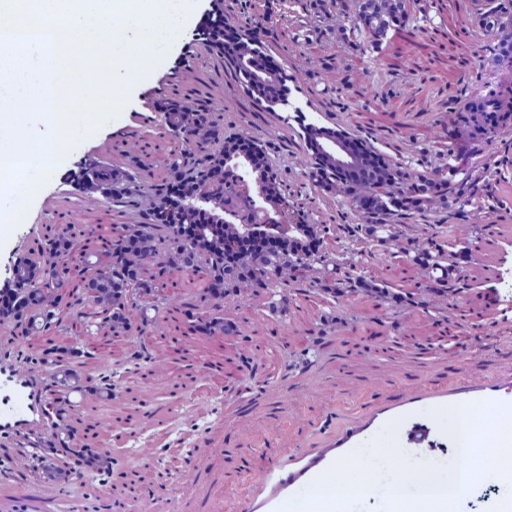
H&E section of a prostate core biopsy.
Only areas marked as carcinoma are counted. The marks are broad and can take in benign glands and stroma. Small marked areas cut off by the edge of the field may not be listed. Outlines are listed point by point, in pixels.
Adenocarcinoma of the prostate, Gleason pattern 5 in under 5% of the tissue.
Pattern 5:
432,306 430,302 424,297 409,293 406,290 400,289 395,284 382,279 381,277 378,277 373,274 371,275 370,273 356,273 354,275 353,274 345,283 330,283 329,280 317,280 316,282 311,283 311,292 328,300 337,300 338,303 336,306 331,309 327,309 319,316 319,327 314,337 312,338 313,339 311,340 309,347 317,353 325,353 339,344 337,340 332,340 329,337 329,333 332,328 339,327 342,331 348,331 353,327 353,319 338,315 336,312 343,298 350,295 351,293 363,292 366,295 378,297 387,302 389,305 404,309 410,309 418,313 428,313 431,311 430,307